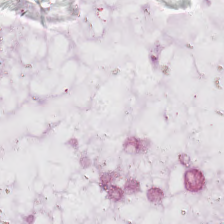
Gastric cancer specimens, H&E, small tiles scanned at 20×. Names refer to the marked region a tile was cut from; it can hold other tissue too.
Mucin.